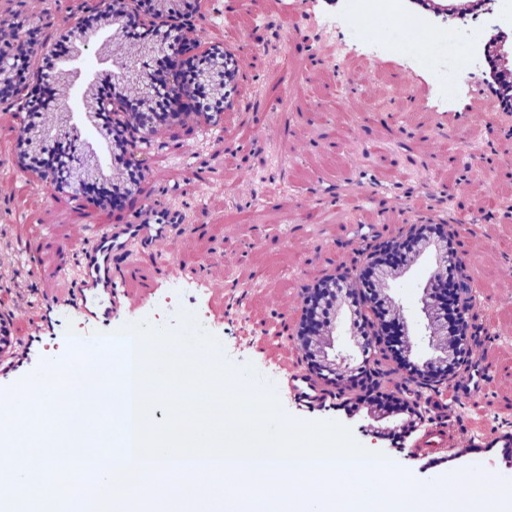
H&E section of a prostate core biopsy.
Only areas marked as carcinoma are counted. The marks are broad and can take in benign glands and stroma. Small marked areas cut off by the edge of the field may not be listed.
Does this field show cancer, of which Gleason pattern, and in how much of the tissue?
Benign prostatic tissue; no carcinoma.